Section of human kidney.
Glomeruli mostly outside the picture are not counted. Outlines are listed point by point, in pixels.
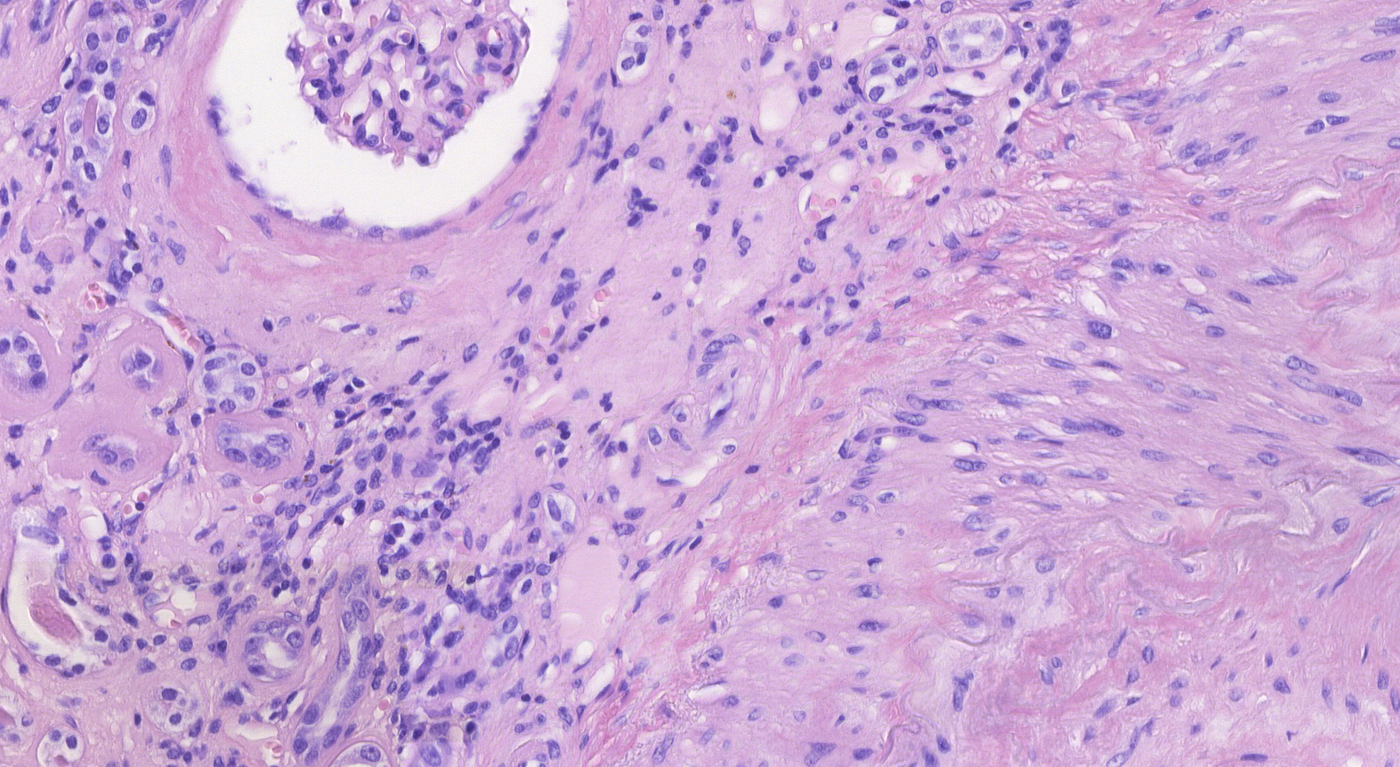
One normal glomerulus.
Normal:
- 221,205 263,244 316,262 433,247 481,219 555,136 600,0 225,0 197,89 199,153 (cut by the edge)